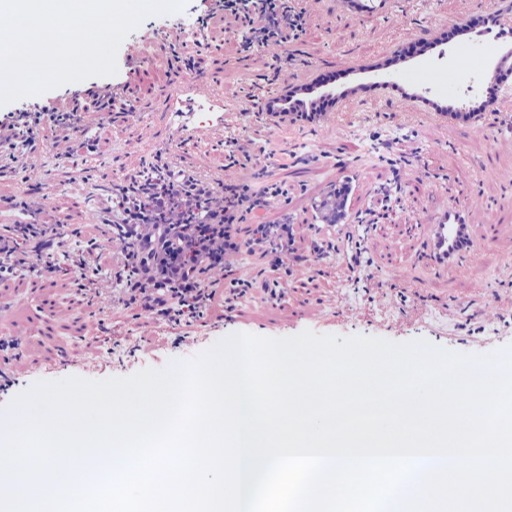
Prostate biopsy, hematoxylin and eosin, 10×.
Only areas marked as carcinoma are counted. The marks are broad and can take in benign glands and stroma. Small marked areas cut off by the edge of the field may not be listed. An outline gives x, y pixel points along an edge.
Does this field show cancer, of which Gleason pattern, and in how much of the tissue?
Yes: adenocarcinoma, Gleason pattern 5.
Pattern 5 in about 10% of the tissue.
Pattern 5:
(13, 194) (5, 196) (4, 201) (12, 210) (17, 212) (23, 218) (16, 223) (6, 226) (5, 234) (0, 235) (0, 288) (11, 280) (10, 273) (5, 272) (0, 268) (10, 259) (19, 260) (26, 264) (38, 265) (43, 262) (35, 262) (31, 260) (38, 255) (51, 250) (56, 245) (56, 240) (53, 238) (42, 240) (38, 239) (40, 231) (34, 224) (40, 215) (39, 209) (35, 205) (30, 204)
(353, 176) (346, 174) (333, 180) (303, 209) (266, 221) (239, 240) (233, 239) (230, 233) (235, 211) (251, 196) (251, 184) (232, 186) (224, 183) (220, 192) (212, 195) (203, 183) (195, 182) (191, 176) (183, 186) (171, 190) (152, 180) (142, 183) (140, 189) (132, 183) (101, 182) (103, 191) (118, 200) (123, 209) (107, 202) (99, 205) (100, 214) (120, 230) (120, 252) (129, 261) (131, 276) (126, 276) (124, 271) (123, 287) (129, 286) (126, 306) (151, 320) (167, 303) (166, 298) (153, 298) (152, 294) (170, 290) (174, 284) (190, 282) (197, 267) (199, 275) (216, 271) (228, 255) (241, 253) (247, 257) (262, 244) (270, 244) (278, 251) (287, 246) (296, 247) (293, 224) (304, 215) (313, 213) (328, 226) (341, 223) (349, 213)